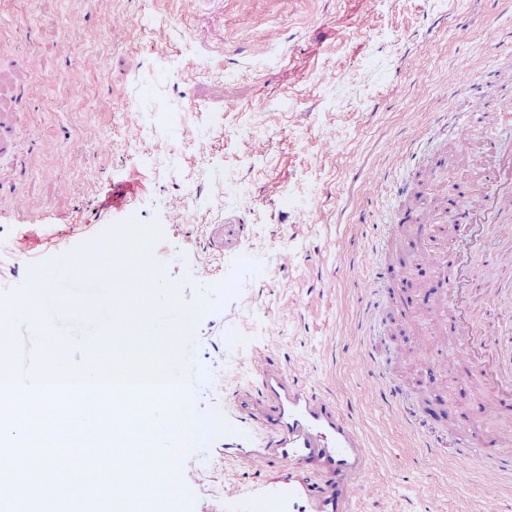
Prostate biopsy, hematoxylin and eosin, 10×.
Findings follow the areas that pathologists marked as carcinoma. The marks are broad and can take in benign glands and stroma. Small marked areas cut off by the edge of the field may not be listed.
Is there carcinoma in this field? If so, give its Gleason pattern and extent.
No carcinoma. Benign prostate.